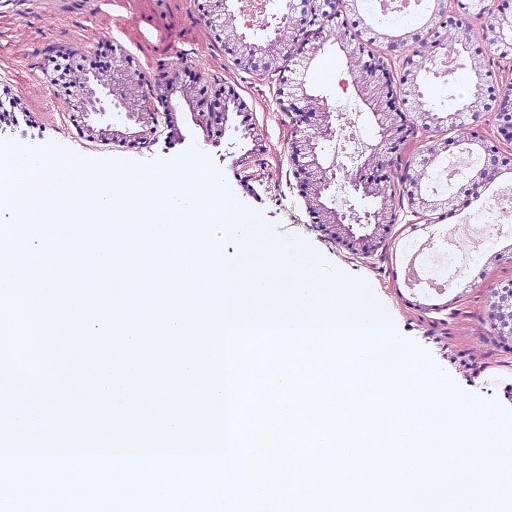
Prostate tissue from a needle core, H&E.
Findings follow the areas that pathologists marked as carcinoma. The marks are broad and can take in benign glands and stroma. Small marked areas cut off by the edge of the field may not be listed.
Prostatic adenocarcinoma, Gleason pattern 3 in about 65% of the tissue.